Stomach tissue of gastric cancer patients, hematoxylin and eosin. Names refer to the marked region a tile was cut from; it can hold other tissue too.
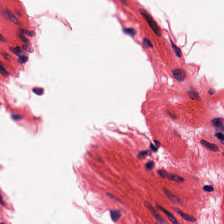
Smooth muscle.
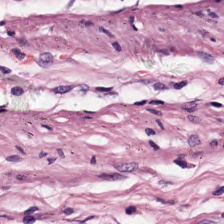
Stroma.
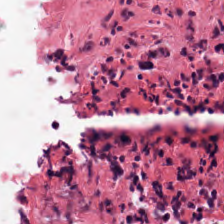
Debris.
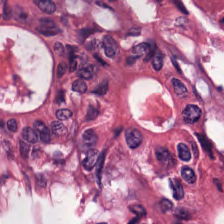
Tumor epithelium.